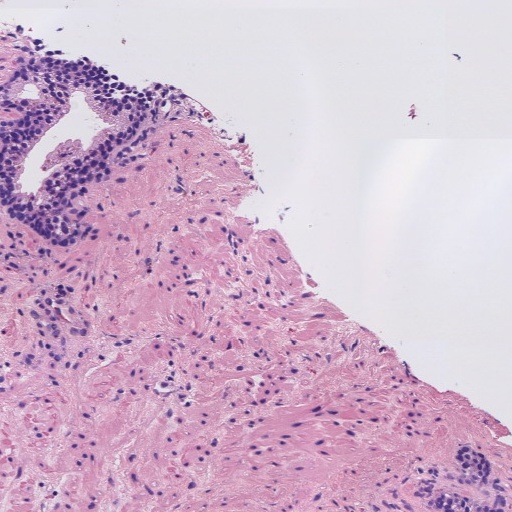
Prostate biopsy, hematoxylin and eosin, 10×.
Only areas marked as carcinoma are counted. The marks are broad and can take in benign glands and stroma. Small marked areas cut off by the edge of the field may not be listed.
Benign prostatic tissue; no carcinoma.